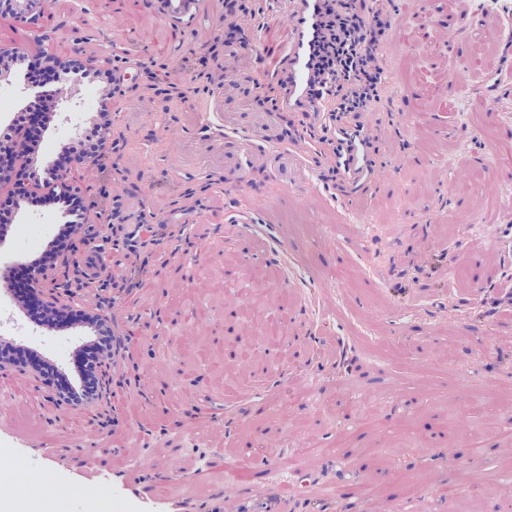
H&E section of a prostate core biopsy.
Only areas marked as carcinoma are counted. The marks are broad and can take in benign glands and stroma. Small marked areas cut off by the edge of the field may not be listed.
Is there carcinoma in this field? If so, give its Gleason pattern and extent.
Benign prostatic tissue; no carcinoma.